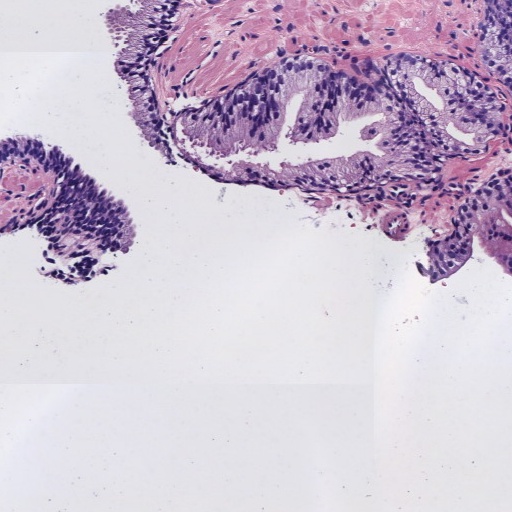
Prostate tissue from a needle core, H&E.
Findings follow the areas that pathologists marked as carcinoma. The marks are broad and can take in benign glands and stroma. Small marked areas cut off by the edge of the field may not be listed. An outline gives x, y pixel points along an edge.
No carcinoma. Benign prostate.